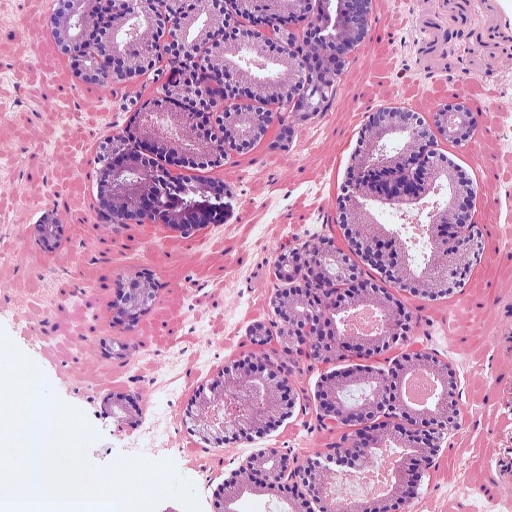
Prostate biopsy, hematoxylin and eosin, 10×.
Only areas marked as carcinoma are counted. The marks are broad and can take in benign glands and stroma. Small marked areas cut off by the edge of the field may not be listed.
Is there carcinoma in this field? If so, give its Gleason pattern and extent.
Yes: adenocarcinoma, Gleason pattern 3.
Pattern 3 in about 75% of the tissue.